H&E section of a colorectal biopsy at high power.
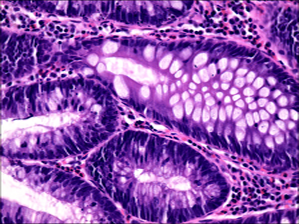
The findings are those of low-grade dysplasia (intraepithelial neoplasia).